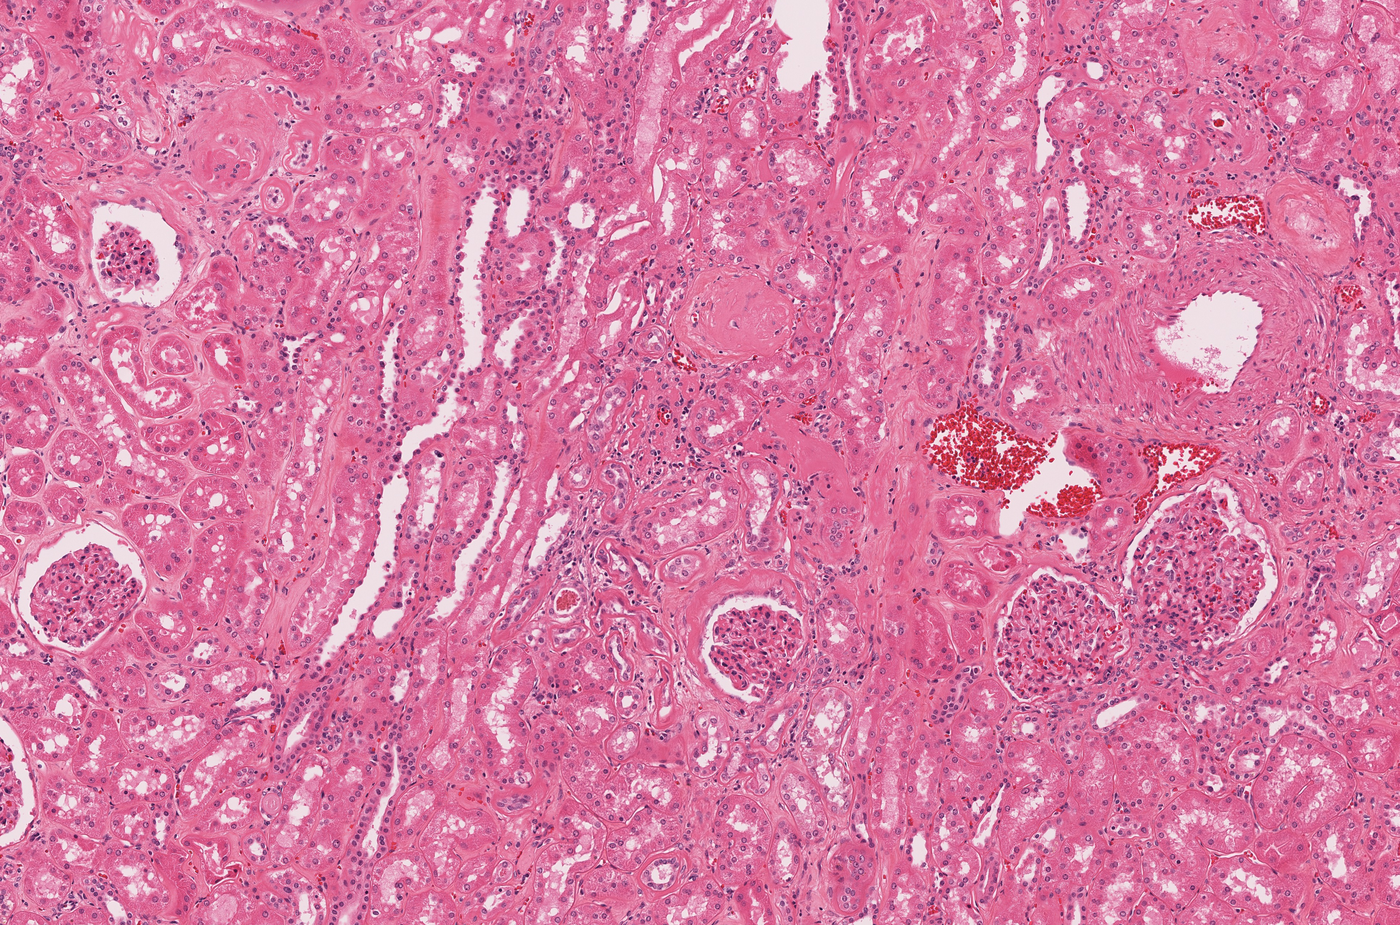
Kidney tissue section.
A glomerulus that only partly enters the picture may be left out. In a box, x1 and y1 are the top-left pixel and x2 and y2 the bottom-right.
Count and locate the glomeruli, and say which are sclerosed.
8 glomeruli: 6 non-sclerosed and 2 sclerotic, so 25% are sclerotic.
Non-sclerosed:
- x1=0 y1=702 x2=48 y2=862 (cut by the edge)
- x1=10 y1=519 x2=154 y2=661
- x1=85 y1=190 x2=198 y2=314
- x1=691 y1=593 x2=815 y2=706
- x1=992 y1=561 x2=1132 y2=704
- x1=1116 y1=479 x2=1284 y2=654
Sclerotic:
- x1=678 y1=272 x2=798 y2=360
- x1=1266 y1=183 x2=1356 y2=275